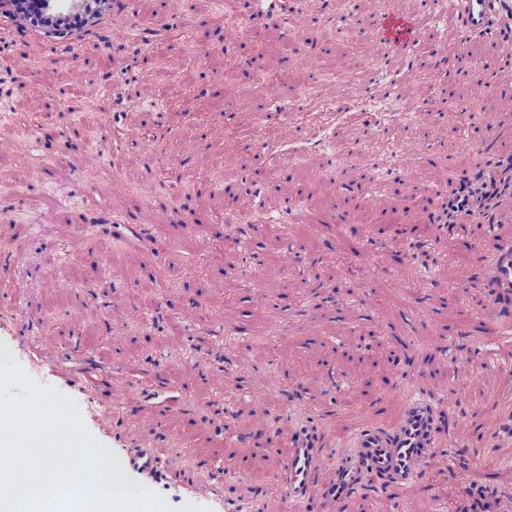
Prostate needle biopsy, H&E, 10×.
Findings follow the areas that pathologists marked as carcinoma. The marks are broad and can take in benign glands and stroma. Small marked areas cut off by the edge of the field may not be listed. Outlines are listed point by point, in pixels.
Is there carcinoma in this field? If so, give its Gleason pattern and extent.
No carcinoma. Benign prostate.